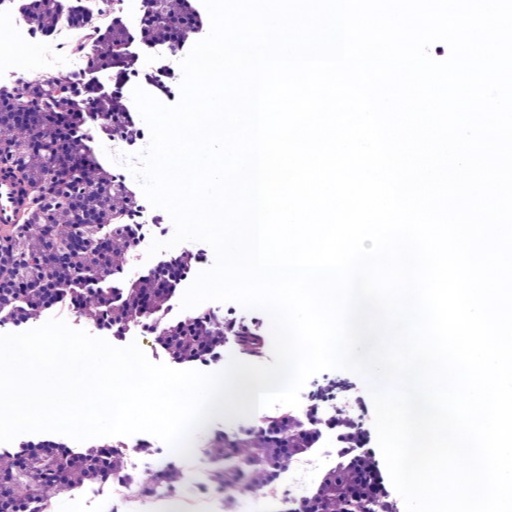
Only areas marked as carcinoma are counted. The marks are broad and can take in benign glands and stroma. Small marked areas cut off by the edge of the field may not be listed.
Prostate tissue from a needle core, H&E.
Adenocarcinoma of the prostate, Gleason pattern 4 in under 5% of the tissue.